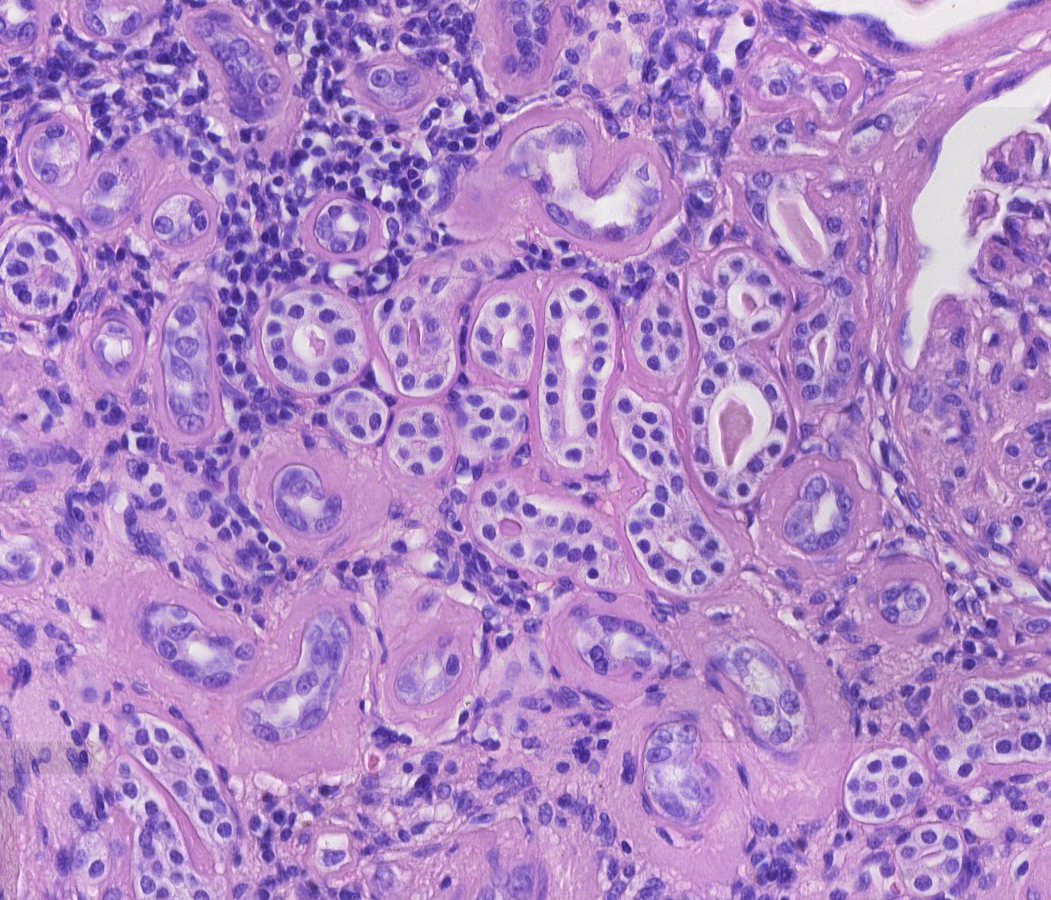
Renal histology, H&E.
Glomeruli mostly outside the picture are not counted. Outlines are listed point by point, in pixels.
Non-sclerosed glomerulus: (1050, 45) (977, 71) (909, 135) (869, 318) (869, 426) (913, 518) (1050, 630) (cut by the edge)
One non-sclerosed glomerulus.